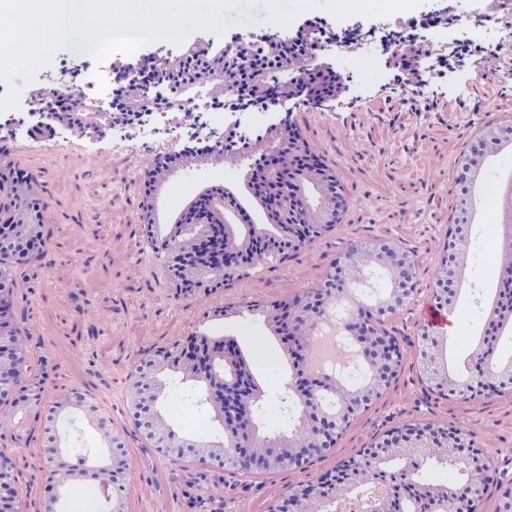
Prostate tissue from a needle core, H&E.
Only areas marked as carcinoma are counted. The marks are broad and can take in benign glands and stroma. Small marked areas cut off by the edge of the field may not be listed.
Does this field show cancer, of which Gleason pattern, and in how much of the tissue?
Yes: adenocarcinoma, Gleason pattern 4.
Pattern 4 in about 65% of the tissue.
Cribriform glands are present.